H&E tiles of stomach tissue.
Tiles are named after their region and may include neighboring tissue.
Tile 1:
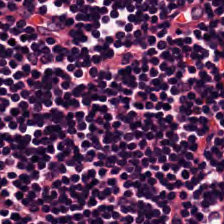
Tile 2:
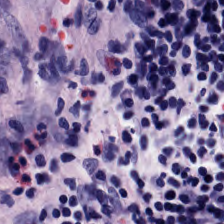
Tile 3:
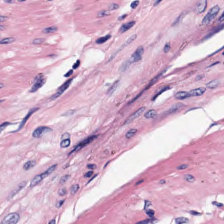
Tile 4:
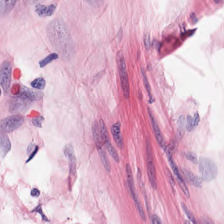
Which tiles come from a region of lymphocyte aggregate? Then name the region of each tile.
Tiles 1 and 2.
Tile 1: lymphocyte aggregate.
Tile 2: lymphocyte aggregate.
Tile 3: smooth muscle.
Tile 4: smooth muscle.